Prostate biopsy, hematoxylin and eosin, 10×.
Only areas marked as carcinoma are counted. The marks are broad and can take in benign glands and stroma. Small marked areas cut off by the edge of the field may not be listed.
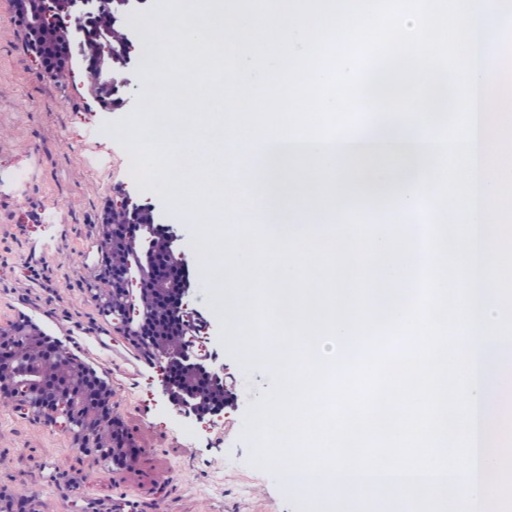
Diagnosis: prostatic adenocarcinoma
Gleason pattern 4: about 15% of the tissue
Cribriform pattern: absent.